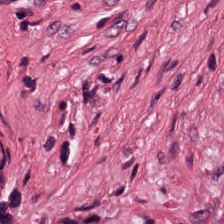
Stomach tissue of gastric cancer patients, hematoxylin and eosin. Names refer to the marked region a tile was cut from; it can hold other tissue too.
Stroma.
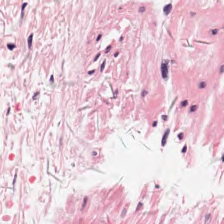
Muscle.
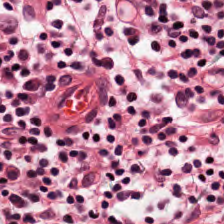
Lymphocyte aggregate.
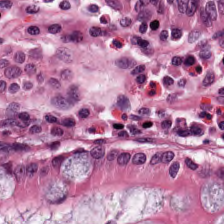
Normal mucosa.
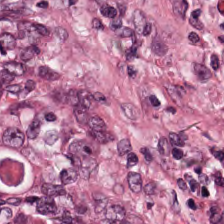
Tumor epithelium.
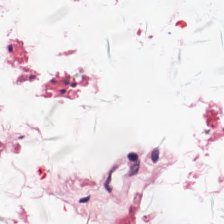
Mucus.